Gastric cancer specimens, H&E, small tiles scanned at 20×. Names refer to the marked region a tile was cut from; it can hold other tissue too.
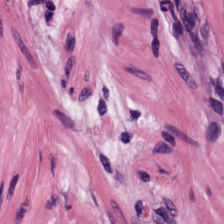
Region of smooth muscle.
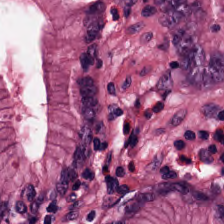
Region of normal gastric mucosa.
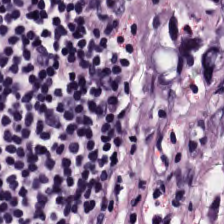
Region of lymphocyte aggregate.
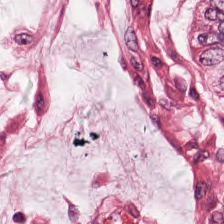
Region of mucin.
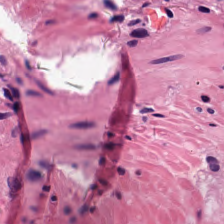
Region of smooth muscle.
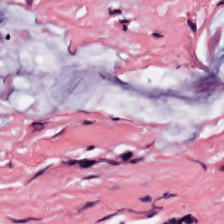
Region of stroma.